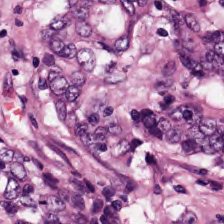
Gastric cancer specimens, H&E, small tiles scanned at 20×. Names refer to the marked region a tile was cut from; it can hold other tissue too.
Tissue class: tumor epithelium.
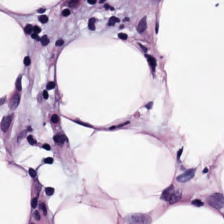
Tissue class: adipose tissue.
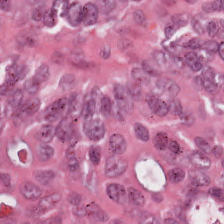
Tissue class: tumor epithelium.
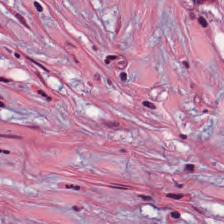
Tissue class: stroma.
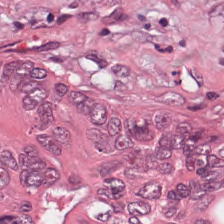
Tissue class: tumor epithelium.
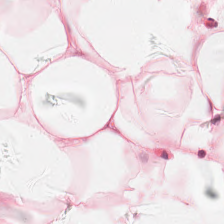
Tissue class: adipose tissue.
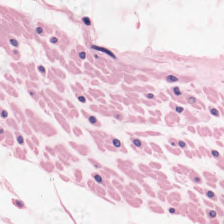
Tissue class: muscle.
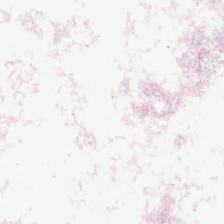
Tissue class: mucus.